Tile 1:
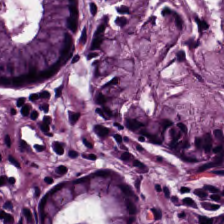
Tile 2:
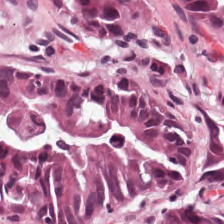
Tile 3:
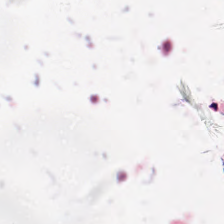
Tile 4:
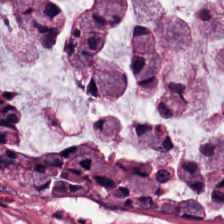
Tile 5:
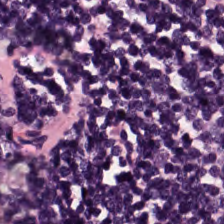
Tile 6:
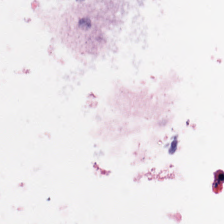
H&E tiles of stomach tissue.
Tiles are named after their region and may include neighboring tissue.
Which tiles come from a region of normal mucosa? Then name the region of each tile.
Tile 1.
Tile 1: normal mucosa.
Tile 2: tumor epithelium.
Tile 3: mucus.
Tile 4: tumor epithelium.
Tile 5: lymphocyte aggregate.
Tile 6: mucus.